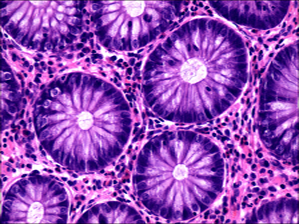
H&E section of a colorectal biopsy at high power.
This is low-grade dysplasia (intraepithelial neoplasia).